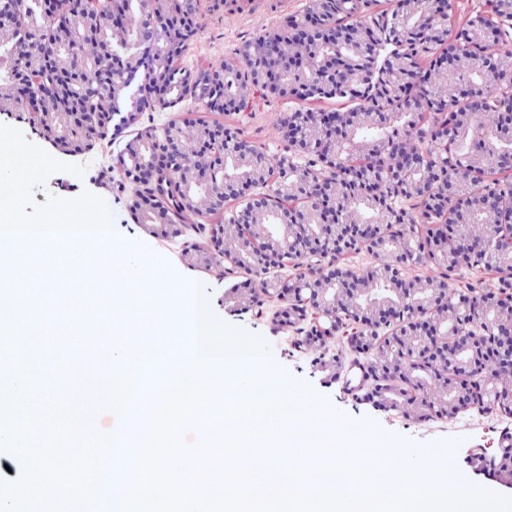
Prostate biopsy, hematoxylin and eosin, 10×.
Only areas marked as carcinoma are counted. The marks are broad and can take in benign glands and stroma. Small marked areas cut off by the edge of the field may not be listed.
Diagnosis: adenocarcinoma of the prostate
Gleason pattern 4: nearly all of the tissue